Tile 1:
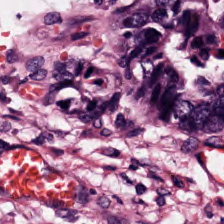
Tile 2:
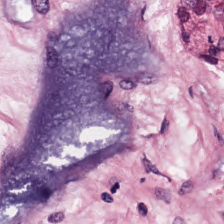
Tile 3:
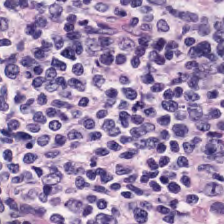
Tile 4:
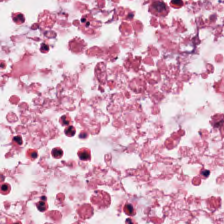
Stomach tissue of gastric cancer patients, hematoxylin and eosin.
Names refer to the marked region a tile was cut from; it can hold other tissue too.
Tile 1: tumor epithelium.
Tile 2: mucin.
Tile 3: lymphocyte aggregate.
Tile 4: debris.